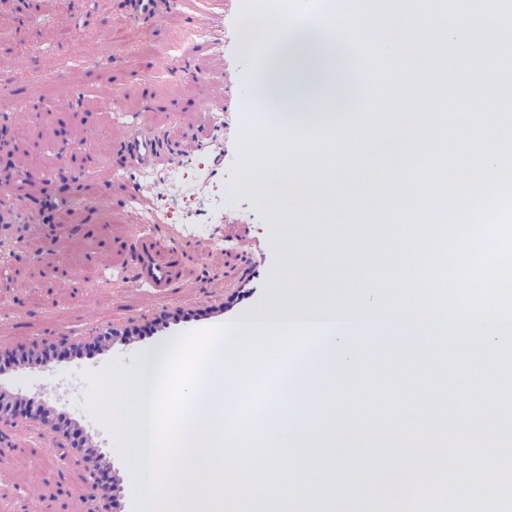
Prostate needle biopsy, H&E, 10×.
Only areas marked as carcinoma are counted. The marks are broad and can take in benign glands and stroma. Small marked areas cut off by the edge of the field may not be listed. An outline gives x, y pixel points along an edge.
No carcinoma. Benign prostate.